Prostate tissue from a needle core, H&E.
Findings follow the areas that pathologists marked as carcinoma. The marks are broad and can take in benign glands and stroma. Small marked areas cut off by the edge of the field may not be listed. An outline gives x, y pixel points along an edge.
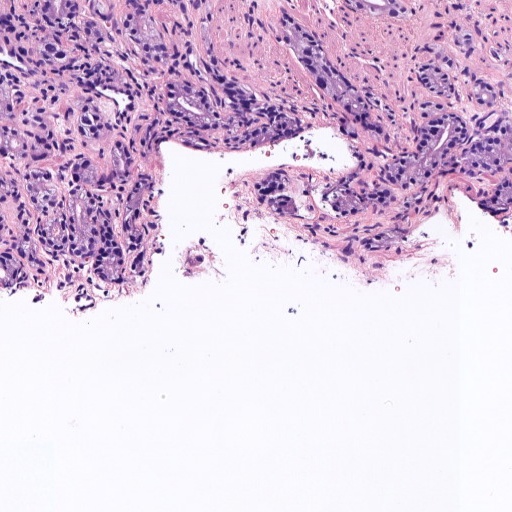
Adenocarcinoma of the prostate, Gleason pattern 4 in about 20% of the tissue.
Cribriform pattern: absent.
Pattern 4:
0,76 0,246 12,239 0,253 0,288 30,268 47,271 52,253 91,263 110,284 126,271 141,274 151,176 95,101 57,109 45,94 20,96